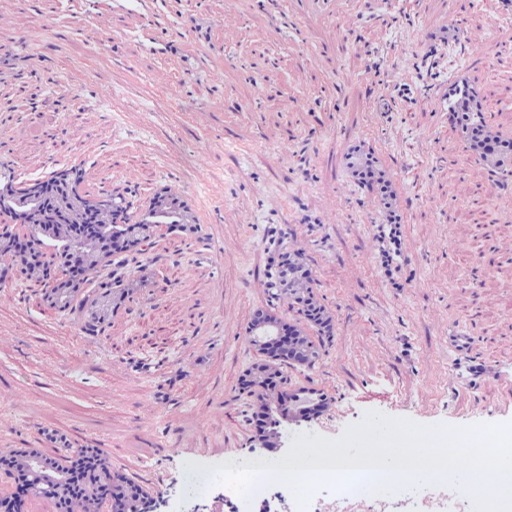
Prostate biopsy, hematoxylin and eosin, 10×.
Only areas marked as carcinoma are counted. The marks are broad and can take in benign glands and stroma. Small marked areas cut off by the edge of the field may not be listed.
Diagnosis: adenocarcinoma
Gleason pattern 4: about 35% of the tissue
Gleason pattern 5: under 5% of the tissue
Cribriform pattern: absent.